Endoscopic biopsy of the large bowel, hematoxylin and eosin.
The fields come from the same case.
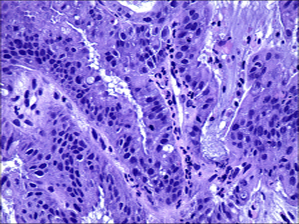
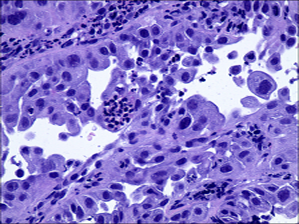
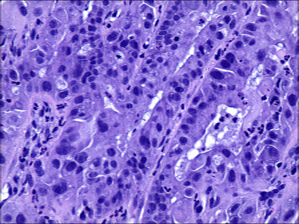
Diagnosis: adenocarcinoma.